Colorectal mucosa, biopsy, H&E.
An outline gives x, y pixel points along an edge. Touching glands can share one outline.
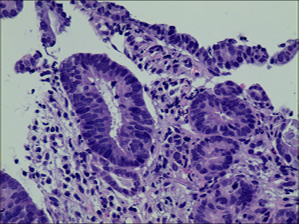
Impression: adenocarcinoma.
Tumor:
0,0 0,17 15,15 21,9 22,0
0,172 0,223 45,223 42,211 34,205 19,183 6,173
40,53 37,51 33,55 22,57 16,63 16,70 20,72 25,71 32,72 35,69 36,63 40,57
38,0 40,7 41,27 44,30 42,42 45,46 50,46 54,43 55,38 50,28 47,15 51,10 55,10 62,15 64,15 60,4 55,3 52,0
74,54 60,64 60,79 79,117 91,166 115,189 133,194 139,183 134,168 148,156 154,126 141,85 106,55
80,0 93,13 104,14 136,32 141,31 149,36 155,36 168,44 186,48 201,62 216,72 221,67 229,68 237,66 242,60 247,62 254,60 268,62 281,61 294,54 298,48 298,43 295,40 288,40 285,47 278,54 272,54 260,46 236,46 234,40 226,39 209,49 205,49 188,34 177,33 172,26 166,30 162,24 151,25 130,18 128,12 121,6 109,2 100,3 96,0
258,85 245,90 230,81 217,84 212,90 200,92 187,109 189,122 205,135 191,151 197,168 212,181 195,223 235,223 236,214 251,198 251,185 241,175 232,173 229,164 237,143 247,142 257,133 257,121 262,113 253,103 266,99